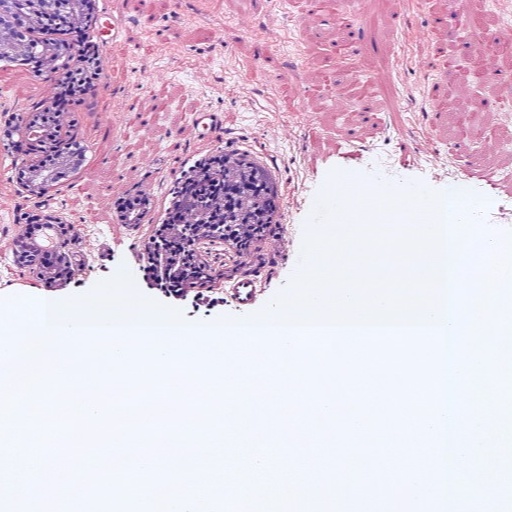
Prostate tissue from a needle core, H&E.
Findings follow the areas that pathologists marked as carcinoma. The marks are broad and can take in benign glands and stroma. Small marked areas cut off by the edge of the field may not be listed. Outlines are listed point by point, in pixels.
Adenocarcinoma of the prostate, Gleason pattern 3 in about 45% of the tissue.
Pattern 3:
(0, 0) (0, 287) (80, 281) (127, 253) (150, 292) (185, 305) (268, 291) (304, 209) (287, 148) (264, 132) (219, 132) (154, 176) (113, 163) (87, 135) (104, 77) (89, 0)